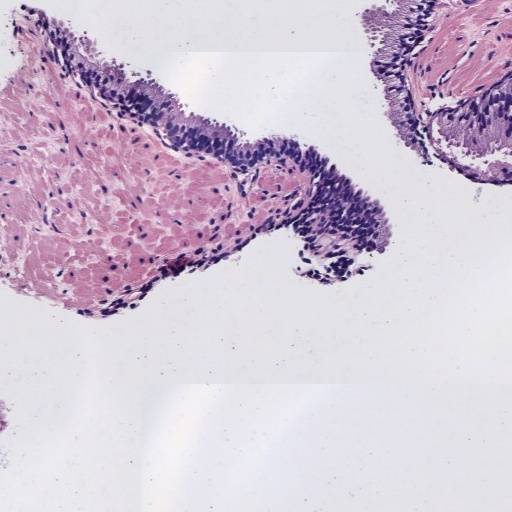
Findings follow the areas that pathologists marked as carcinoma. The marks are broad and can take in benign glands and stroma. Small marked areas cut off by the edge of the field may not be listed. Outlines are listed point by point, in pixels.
H&E section of a prostate core biopsy.
No carcinoma. Benign prostate.